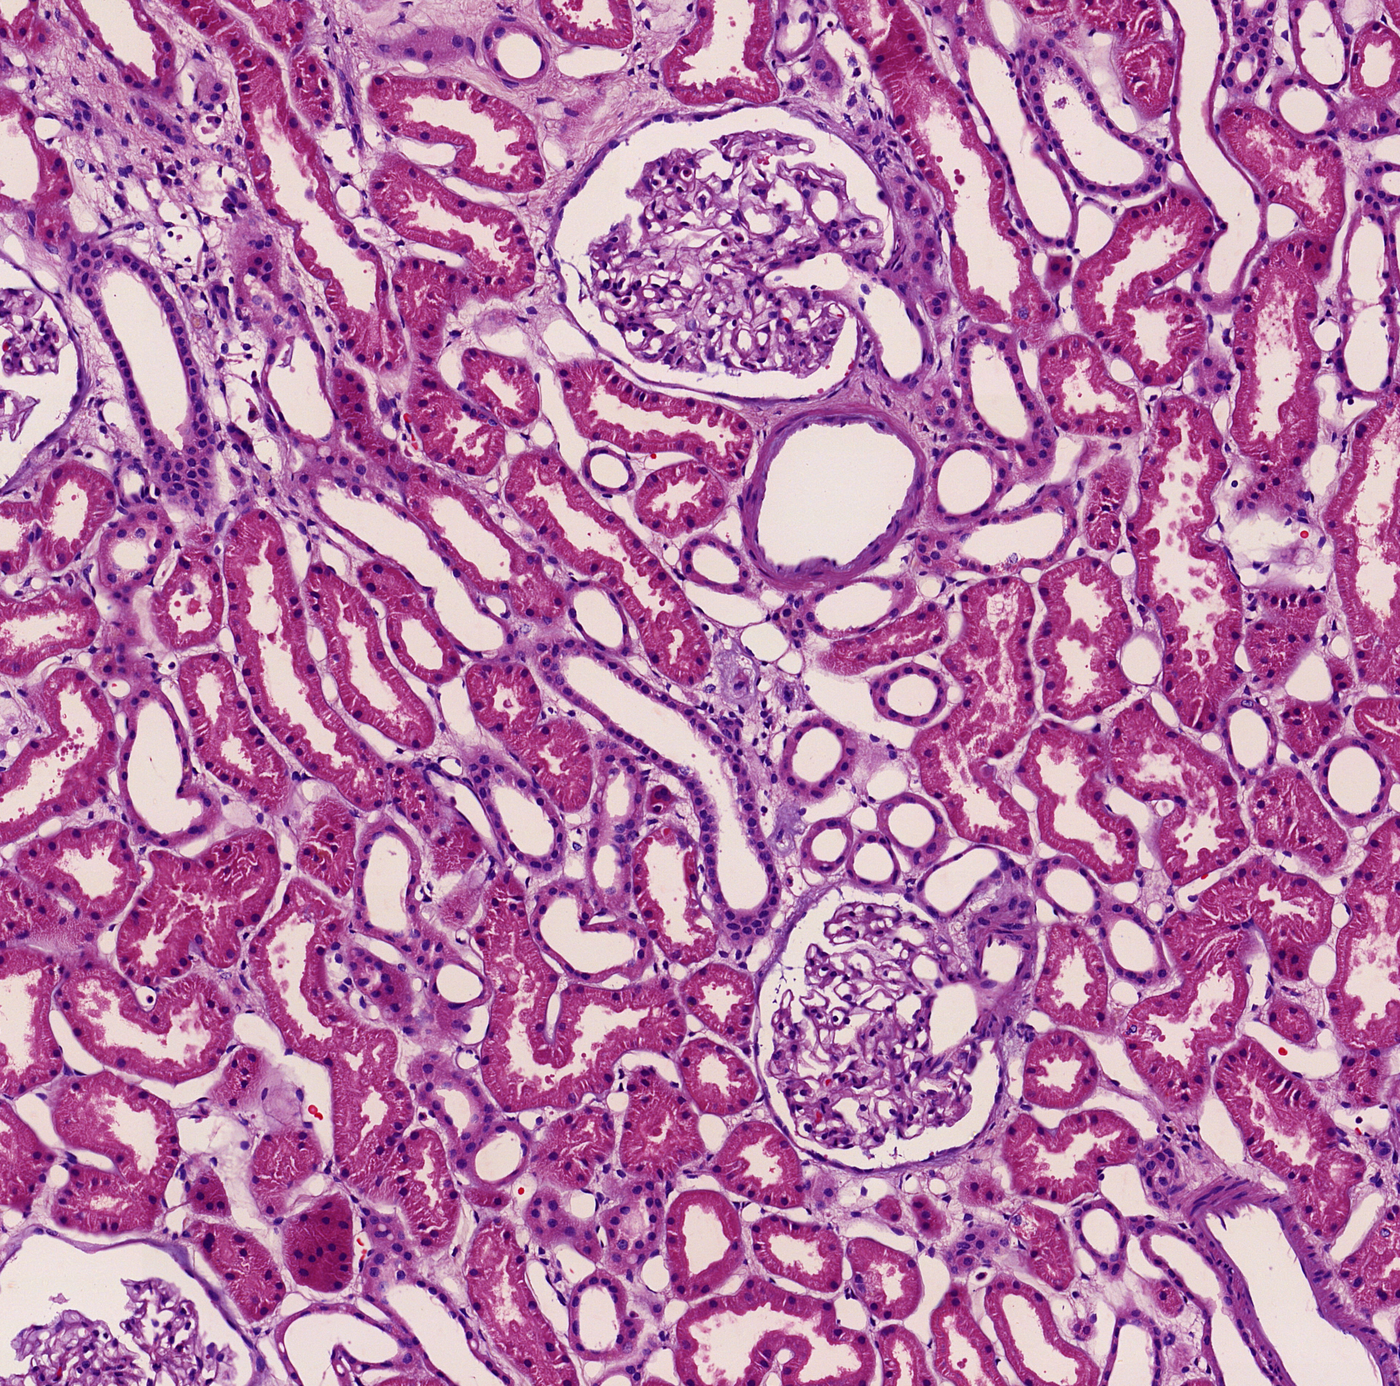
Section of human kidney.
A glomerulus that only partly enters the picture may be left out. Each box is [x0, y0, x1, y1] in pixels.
Non-sclerosed glomerulus: [0, 1228, 256, 1385] (cut by the edge)
Non-sclerosed glomerulus: [530, 77, 913, 415]
Non-sclerosed glomerulus: [748, 877, 1016, 1178]
3 glomeruli, none sclerotic.